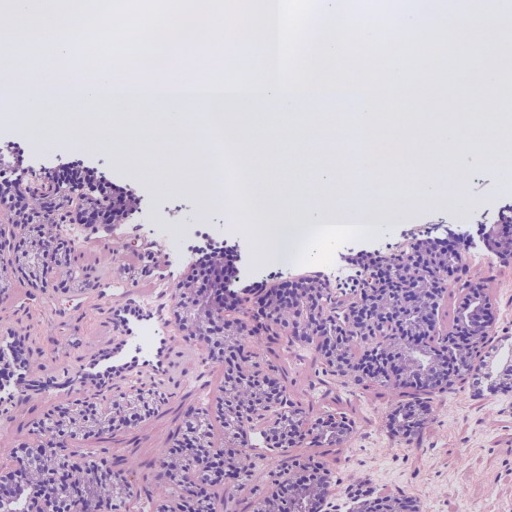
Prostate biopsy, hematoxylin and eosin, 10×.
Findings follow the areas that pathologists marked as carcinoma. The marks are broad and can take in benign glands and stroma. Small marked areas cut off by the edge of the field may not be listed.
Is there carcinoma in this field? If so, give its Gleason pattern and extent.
Yes: adenocarcinoma of the prostate, Gleason pattern 4.
Pattern 4 in about 80% of the tissue.